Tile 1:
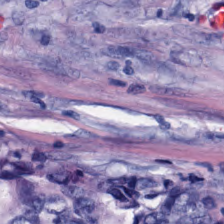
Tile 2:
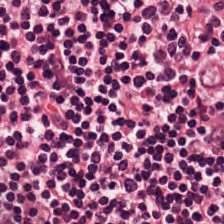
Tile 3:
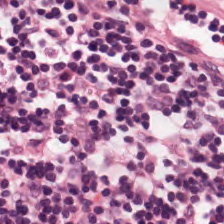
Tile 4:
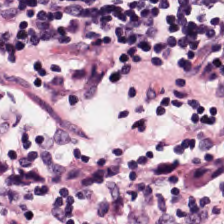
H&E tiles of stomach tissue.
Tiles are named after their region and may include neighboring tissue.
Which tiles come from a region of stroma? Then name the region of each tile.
Tile 1.
Tile 1: stroma.
Tile 2: lymphocyte aggregate.
Tile 3: lymphocyte aggregate.
Tile 4: lymphocyte aggregate.